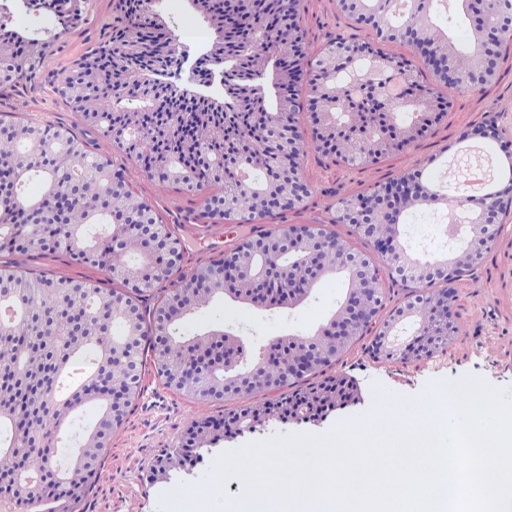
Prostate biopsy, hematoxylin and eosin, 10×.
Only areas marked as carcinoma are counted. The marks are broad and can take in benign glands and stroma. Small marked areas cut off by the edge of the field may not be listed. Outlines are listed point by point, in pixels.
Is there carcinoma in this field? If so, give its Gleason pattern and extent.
Yes: adenocarcinoma of the prostate, Gleason pattern 4.
Pattern 4 in nearly all of the tissue.
Cribriform glands are present.
Pattern 4:
0,36 0,511 88,509 153,388 174,423 145,487 324,408 354,364 451,360 511,220 488,106 511,0 327,0 308,49 316,0 184,0 204,50 166,0 78,0 55,46